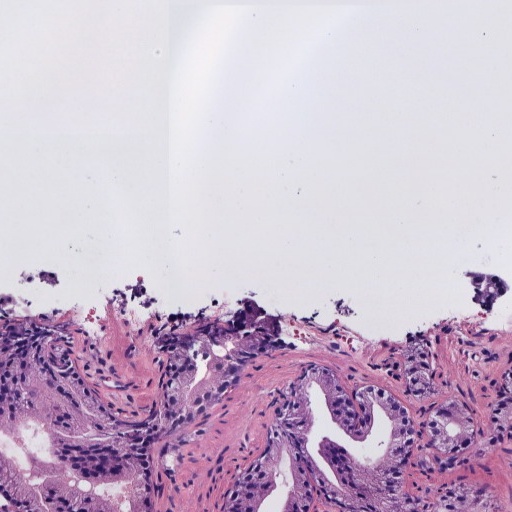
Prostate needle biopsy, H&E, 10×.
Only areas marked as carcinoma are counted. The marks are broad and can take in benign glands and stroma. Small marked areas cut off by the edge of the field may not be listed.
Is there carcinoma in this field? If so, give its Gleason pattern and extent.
Yes: adenocarcinoma of the prostate, Gleason pattern 4.
Pattern 4 in about 70% of the tissue.
Cribriform pattern: absent.